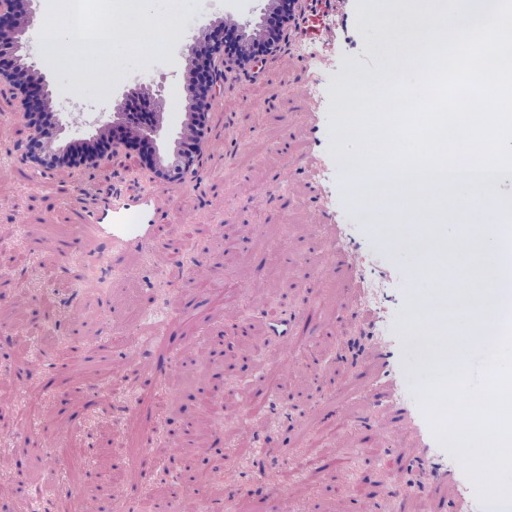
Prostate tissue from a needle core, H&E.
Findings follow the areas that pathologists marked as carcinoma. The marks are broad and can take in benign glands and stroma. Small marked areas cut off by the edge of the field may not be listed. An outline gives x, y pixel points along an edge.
No carcinoma. Benign prostate.